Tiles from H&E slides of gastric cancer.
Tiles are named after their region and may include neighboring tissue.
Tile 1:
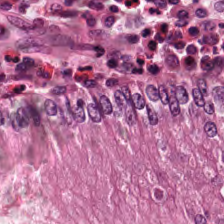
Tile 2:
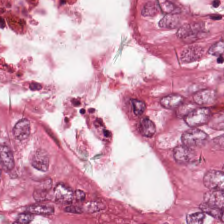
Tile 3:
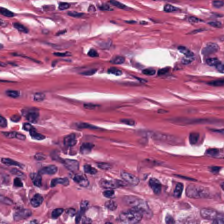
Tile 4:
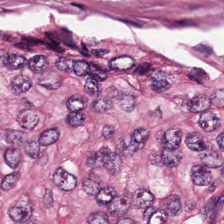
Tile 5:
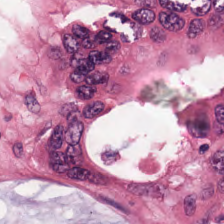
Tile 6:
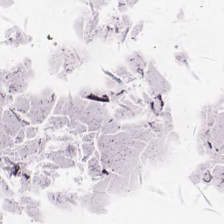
Tile 1: normal mucosa.
Tile 2: tumor epithelium.
Tile 3: muscle.
Tile 4: tumor epithelium.
Tile 5: tumor epithelium.
Tile 6: mucus.